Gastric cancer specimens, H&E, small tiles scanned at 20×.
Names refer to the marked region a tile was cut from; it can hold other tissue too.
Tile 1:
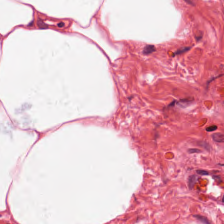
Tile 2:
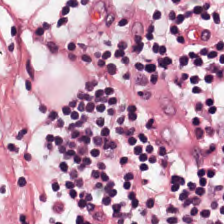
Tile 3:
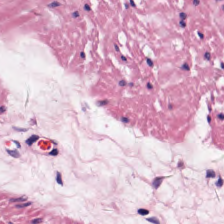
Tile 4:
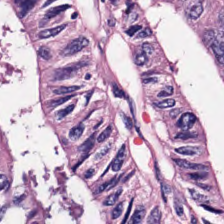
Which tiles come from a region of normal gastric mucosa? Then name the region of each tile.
None of them.
Tile 1: adipose tissue.
Tile 2: lymphocyte aggregate.
Tile 3: smooth muscle.
Tile 4: tumor epithelium.